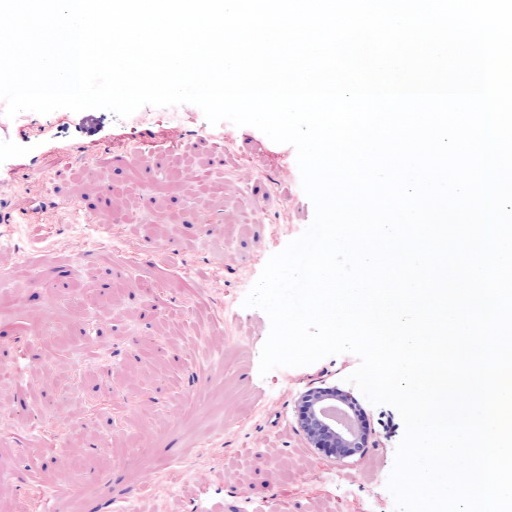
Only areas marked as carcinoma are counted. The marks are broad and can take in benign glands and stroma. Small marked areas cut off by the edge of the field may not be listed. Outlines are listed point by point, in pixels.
Prostate needle biopsy, H&E, 10×.
Prostatic adenocarcinoma, Gleason pattern 3 in under 5% of the tissue.
Pattern 3:
(296, 395) (288, 419) (316, 457) (327, 463) (360, 459) (372, 450) (376, 423) (360, 401) (331, 386) (309, 387)